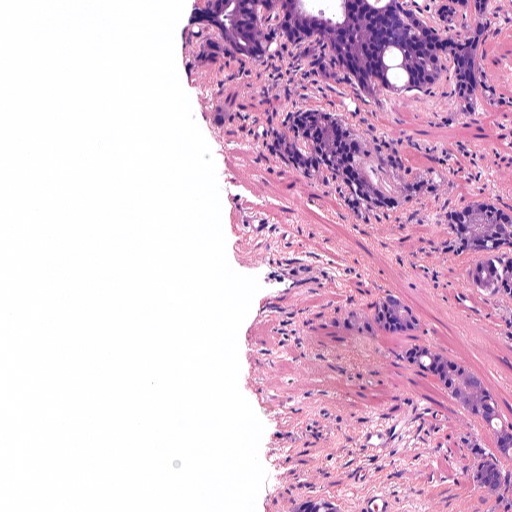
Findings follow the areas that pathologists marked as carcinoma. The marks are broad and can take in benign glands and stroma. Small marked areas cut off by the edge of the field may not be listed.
Prostate tissue from a needle core, H&E.
Adenocarcinoma of the prostate, Gleason pattern 4 in about 50% of the tissue.
Cribriform pattern: absent.